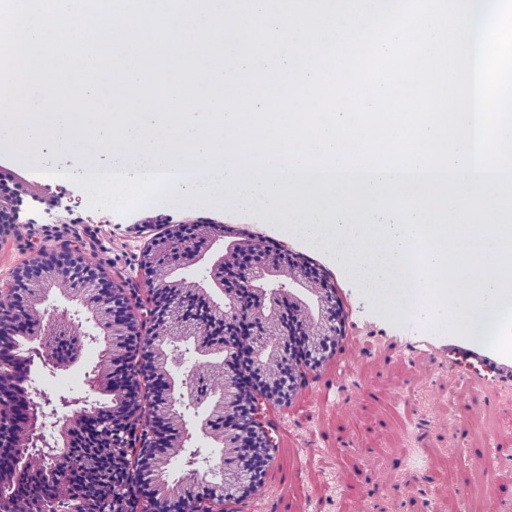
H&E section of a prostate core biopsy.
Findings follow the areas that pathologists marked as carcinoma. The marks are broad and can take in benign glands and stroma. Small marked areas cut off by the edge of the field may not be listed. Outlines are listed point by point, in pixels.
No carcinoma. Benign prostate.